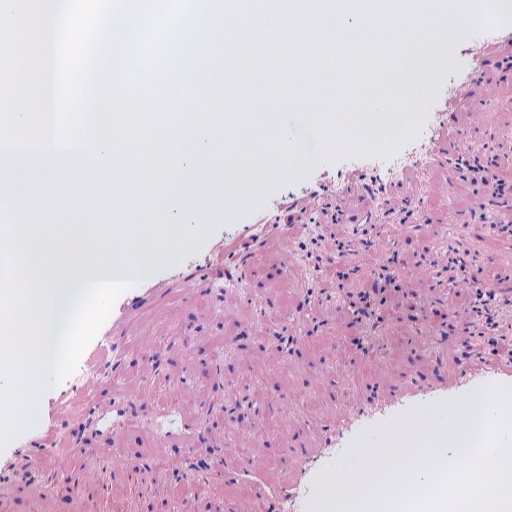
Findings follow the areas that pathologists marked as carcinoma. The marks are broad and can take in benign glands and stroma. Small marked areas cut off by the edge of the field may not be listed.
Prostate tissue from a needle core, H&E.
Benign prostatic tissue; no carcinoma.